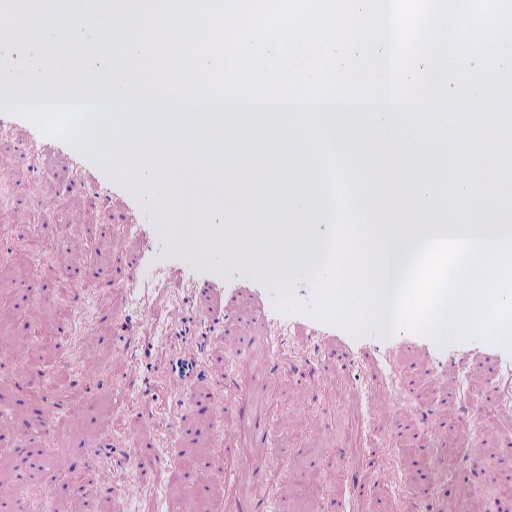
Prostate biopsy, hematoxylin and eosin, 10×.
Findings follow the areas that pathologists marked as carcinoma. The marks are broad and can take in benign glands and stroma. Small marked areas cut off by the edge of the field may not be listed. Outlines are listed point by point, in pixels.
No carcinoma. Benign prostate.